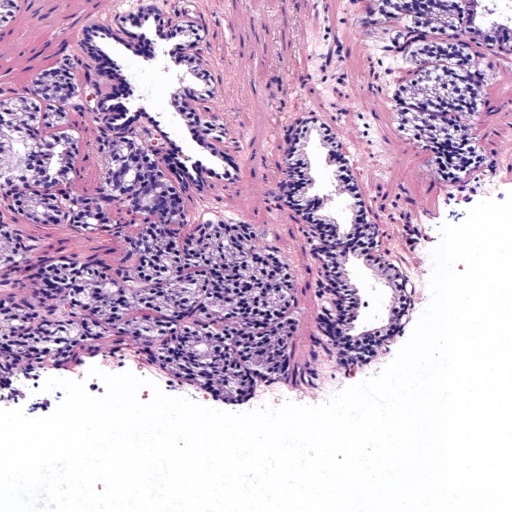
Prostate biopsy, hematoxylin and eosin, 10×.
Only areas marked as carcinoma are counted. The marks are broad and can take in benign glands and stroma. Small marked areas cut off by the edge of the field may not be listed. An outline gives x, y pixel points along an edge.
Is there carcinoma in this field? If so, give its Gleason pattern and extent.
Yes: adenocarcinoma of the prostate, Gleason pattern 4.
Pattern 4 in about 35% of the tissue.
No cribriform glands.
Pattern 4:
(0, 102) (0, 376) (138, 353) (231, 405) (287, 382) (300, 289) (253, 217) (212, 204) (189, 221) (153, 149) (132, 135) (113, 142) (107, 182) (79, 194) (70, 110) (86, 97) (70, 67)